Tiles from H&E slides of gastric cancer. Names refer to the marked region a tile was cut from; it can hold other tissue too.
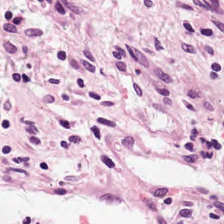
Stroma.
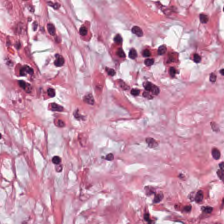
Stroma.
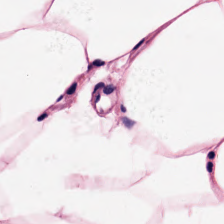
Adipose tissue.
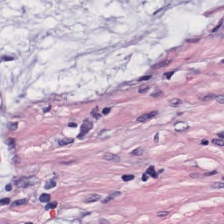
Stroma.